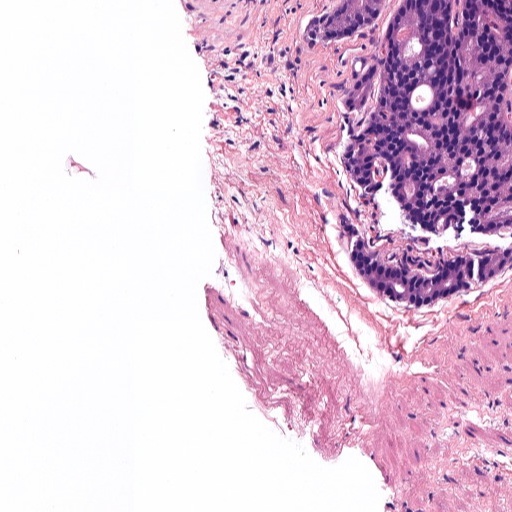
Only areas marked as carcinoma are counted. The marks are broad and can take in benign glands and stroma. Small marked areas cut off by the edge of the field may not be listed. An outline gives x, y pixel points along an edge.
Prostate biopsy, hematoxylin and eosin, 10×.
Prostatic adenocarcinoma, Gleason pattern 4 in about 25% of the tissue.
There is a cribriform component.
Pattern 4:
394,0 374,98 338,175 360,199 384,194 414,231 510,236 511,0 462,0 453,30 452,0